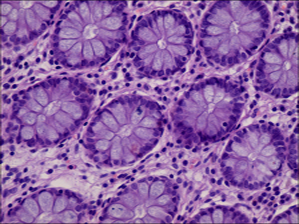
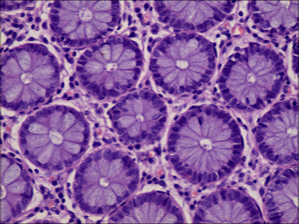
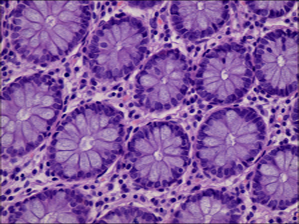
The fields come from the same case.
Colorectal mucosa, biopsy, H&E.
This is normal colorectal mucosa.